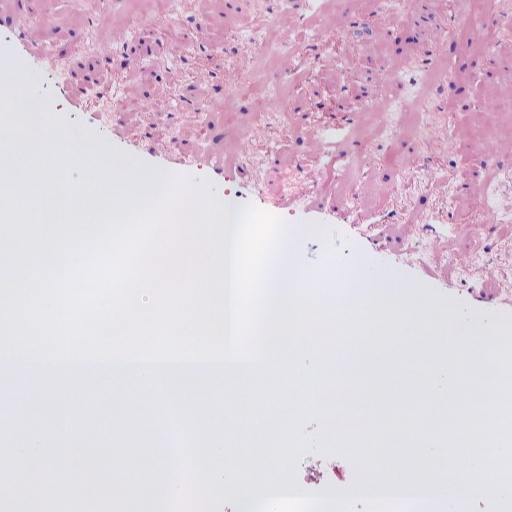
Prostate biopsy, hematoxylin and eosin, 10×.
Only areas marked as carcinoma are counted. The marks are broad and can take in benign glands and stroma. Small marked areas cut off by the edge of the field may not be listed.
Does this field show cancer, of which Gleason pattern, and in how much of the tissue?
Benign prostatic tissue; no carcinoma.